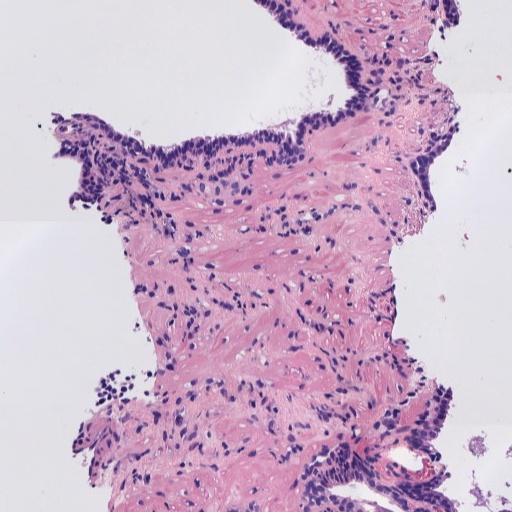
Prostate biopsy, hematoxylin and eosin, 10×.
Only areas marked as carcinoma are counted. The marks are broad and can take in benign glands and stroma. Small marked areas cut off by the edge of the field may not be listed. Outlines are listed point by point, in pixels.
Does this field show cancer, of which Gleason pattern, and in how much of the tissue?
Benign prostatic tissue; no carcinoma.